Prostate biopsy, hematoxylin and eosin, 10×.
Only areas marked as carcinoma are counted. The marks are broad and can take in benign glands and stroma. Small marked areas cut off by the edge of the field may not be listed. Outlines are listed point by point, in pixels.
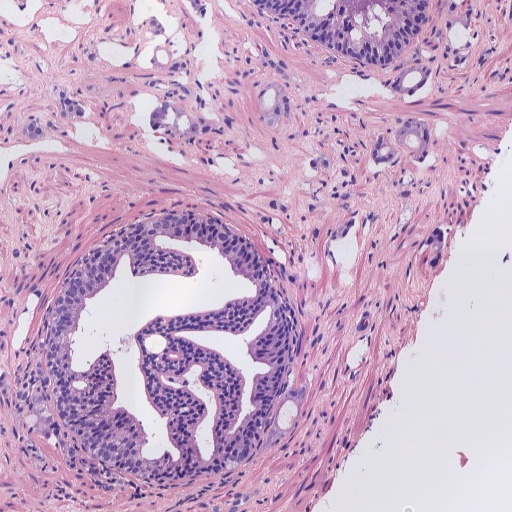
Diagnosis: prostatic adenocarcinoma
Gleason pattern 3: about 10% of the tissue
Gleason pattern 4: under 5% of the tissue
Pattern 3:
(17, 120) (22, 138) (39, 139) (58, 127) (85, 125) (104, 117) (132, 113) (143, 126) (170, 143) (175, 151) (187, 152) (194, 157) (201, 155) (208, 126) (213, 129) (225, 122) (232, 125) (232, 120) (223, 112) (213, 94) (205, 93) (194, 84) (171, 83) (157, 93) (125, 93) (103, 99) (81, 93) (78, 85) (79, 57) (75, 57) (68, 74) (59, 77) (51, 89) (43, 94) (45, 106) (35, 113) (26, 110)
(492, 0) (464, 0) (443, 17) (429, 45) (420, 45) (404, 57) (388, 79) (395, 123) (376, 133) (371, 144) (346, 165) (336, 159) (336, 146) (316, 147) (301, 122) (301, 100) (285, 94) (278, 84) (262, 86) (253, 94) (252, 127) (259, 138) (285, 138) (288, 145) (304, 155) (306, 161) (298, 177) (301, 190) (313, 190) (320, 199) (365, 199) (382, 184) (409, 179) (439, 152) (443, 125) (430, 108) (439, 100) (449, 77) (468, 71) (485, 42)
Pattern 4:
(1, 372) (0, 440) (3, 439) (8, 444) (15, 444) (24, 454) (26, 460) (43, 474) (57, 476) (60, 473) (60, 468) (47, 457) (44, 449) (33, 441) (31, 436) (33, 433) (36, 434) (58, 457) (64, 459) (67, 469) (73, 469) (78, 475) (99, 483) (107, 490) (114, 490) (125, 485) (126, 487) (116, 475) (105, 473) (99, 468) (94, 460) (80, 460) (74, 442) (63, 435) (60, 424) (54, 419) (50, 409) (52, 392) (49, 388) (51, 386) (49, 378) (46, 377) (44, 362) (33, 361) (31, 364) (27, 364) (19, 374)